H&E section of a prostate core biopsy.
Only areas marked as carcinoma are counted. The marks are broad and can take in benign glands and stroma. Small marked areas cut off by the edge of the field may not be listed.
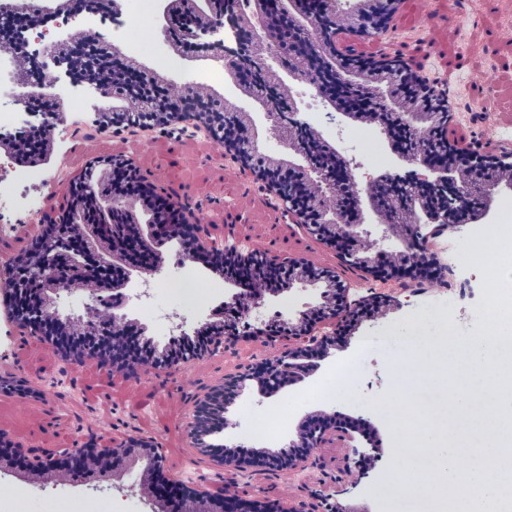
No carcinoma. Benign prostate.